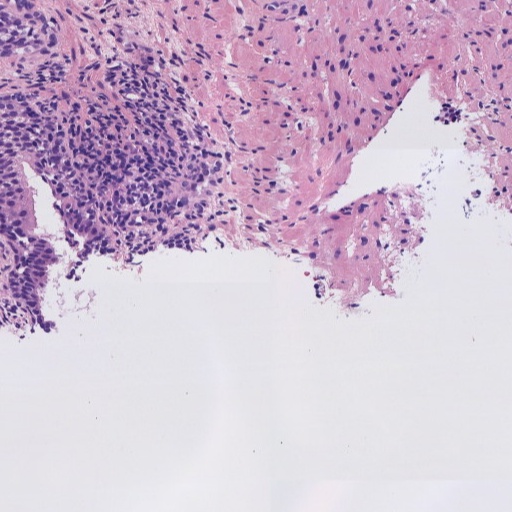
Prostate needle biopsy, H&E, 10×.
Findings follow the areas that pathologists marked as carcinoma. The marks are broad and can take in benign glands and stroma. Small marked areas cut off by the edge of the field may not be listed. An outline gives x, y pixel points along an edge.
Benign prostatic tissue; no carcinoma.